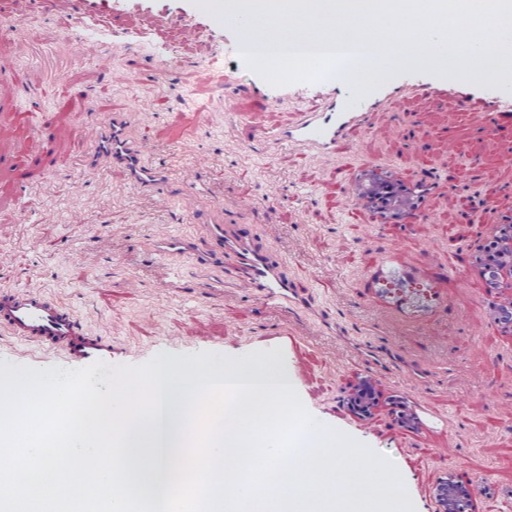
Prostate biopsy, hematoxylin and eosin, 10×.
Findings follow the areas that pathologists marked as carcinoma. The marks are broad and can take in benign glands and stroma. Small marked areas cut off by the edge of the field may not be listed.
Adenocarcinoma, Gleason pattern 4 in about 10% of the tissue.
No cribriform glands.